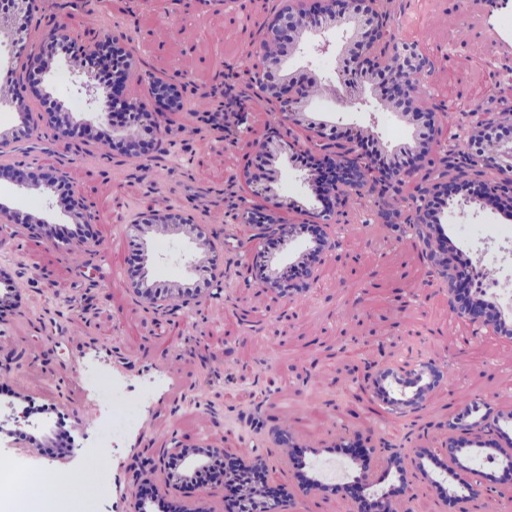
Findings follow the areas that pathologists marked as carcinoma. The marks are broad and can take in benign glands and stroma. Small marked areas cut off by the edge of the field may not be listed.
H&E section of a prostate core biopsy.
Benign prostatic tissue; no carcinoma.